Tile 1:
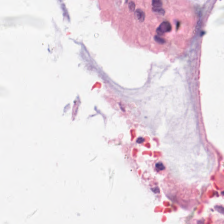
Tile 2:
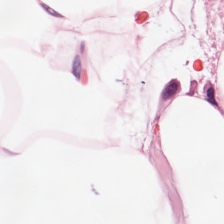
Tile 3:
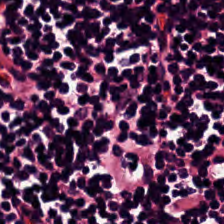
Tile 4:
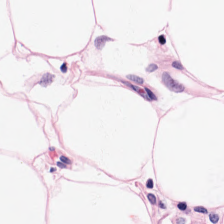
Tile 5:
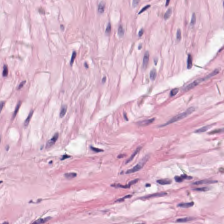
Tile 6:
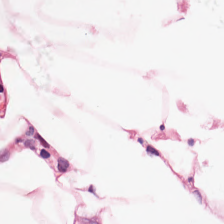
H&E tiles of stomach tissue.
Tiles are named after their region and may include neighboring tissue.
Tile 1: mucin.
Tile 2: adipose tissue.
Tile 3: lymphocyte aggregate.
Tile 4: adipose tissue.
Tile 5: smooth muscle.
Tile 6: adipose tissue.